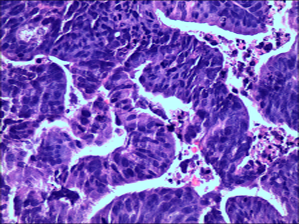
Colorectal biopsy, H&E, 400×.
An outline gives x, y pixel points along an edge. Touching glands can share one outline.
Tumor epithelium:
0,0 0,223 197,223 207,206 205,223 225,223 219,192 271,190 287,214 230,196 232,223 298,223 298,150 237,169 255,137 221,54 155,15 254,34 271,24 267,0
294,0 287,11 289,25 296,30 292,47 272,56 247,87 247,93 266,121 285,122 298,131 298,0
Impression: adenocarcinoma.